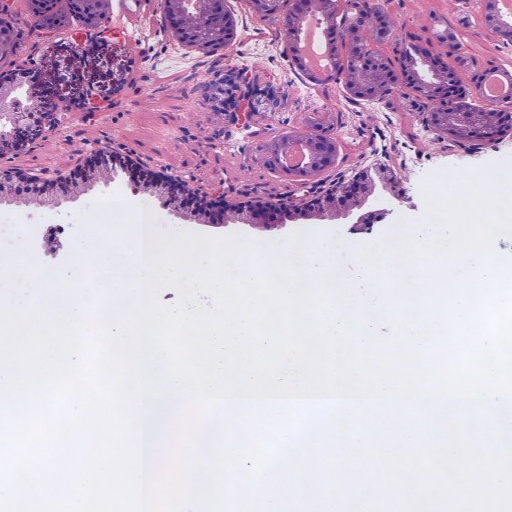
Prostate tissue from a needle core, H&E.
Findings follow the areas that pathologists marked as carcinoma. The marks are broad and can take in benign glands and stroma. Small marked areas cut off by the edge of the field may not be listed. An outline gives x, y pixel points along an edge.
Adenocarcinoma of the prostate, Gleason pattern 3 in about 70% of the tissue.
Pattern 3:
0,0 0,153 75,124 223,120 307,184 370,148 511,148 511,0